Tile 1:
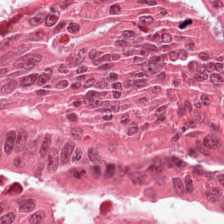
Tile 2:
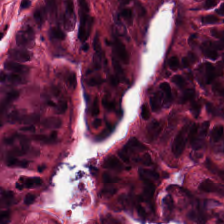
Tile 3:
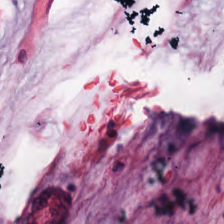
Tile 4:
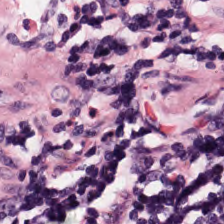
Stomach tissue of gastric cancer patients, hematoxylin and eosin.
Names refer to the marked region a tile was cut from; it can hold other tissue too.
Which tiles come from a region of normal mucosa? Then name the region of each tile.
None of them.
Tile 1: tumor epithelium.
Tile 2: tumor epithelium.
Tile 3: mucus.
Tile 4: lymphocyte aggregate.